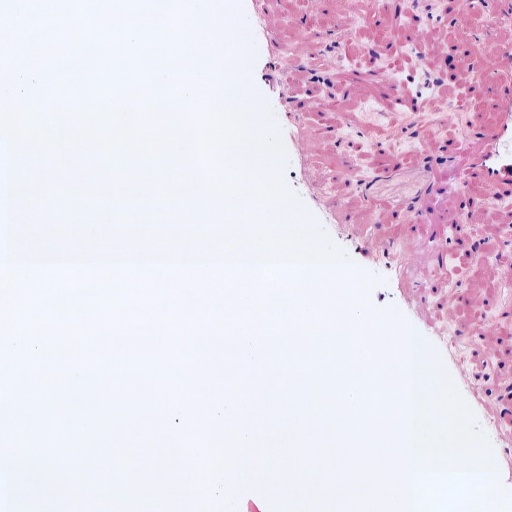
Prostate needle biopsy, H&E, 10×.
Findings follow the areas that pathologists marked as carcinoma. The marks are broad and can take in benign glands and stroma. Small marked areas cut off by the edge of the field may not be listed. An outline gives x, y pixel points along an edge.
Benign prostatic tissue; no carcinoma.